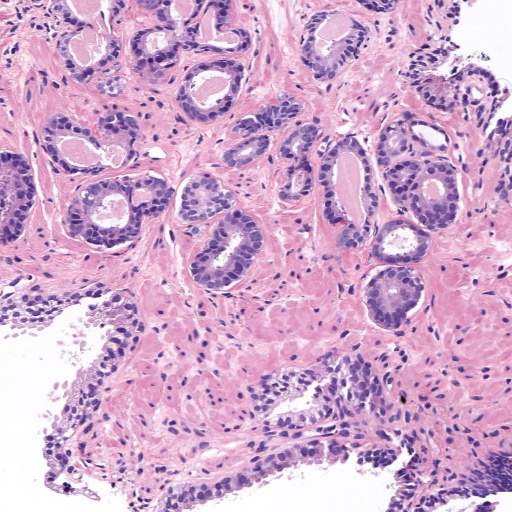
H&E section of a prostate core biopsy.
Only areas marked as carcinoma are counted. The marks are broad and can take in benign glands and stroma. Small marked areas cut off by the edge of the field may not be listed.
Diagnosis: prostatic adenocarcinoma
Gleason pattern 3: about 25% of the tissue